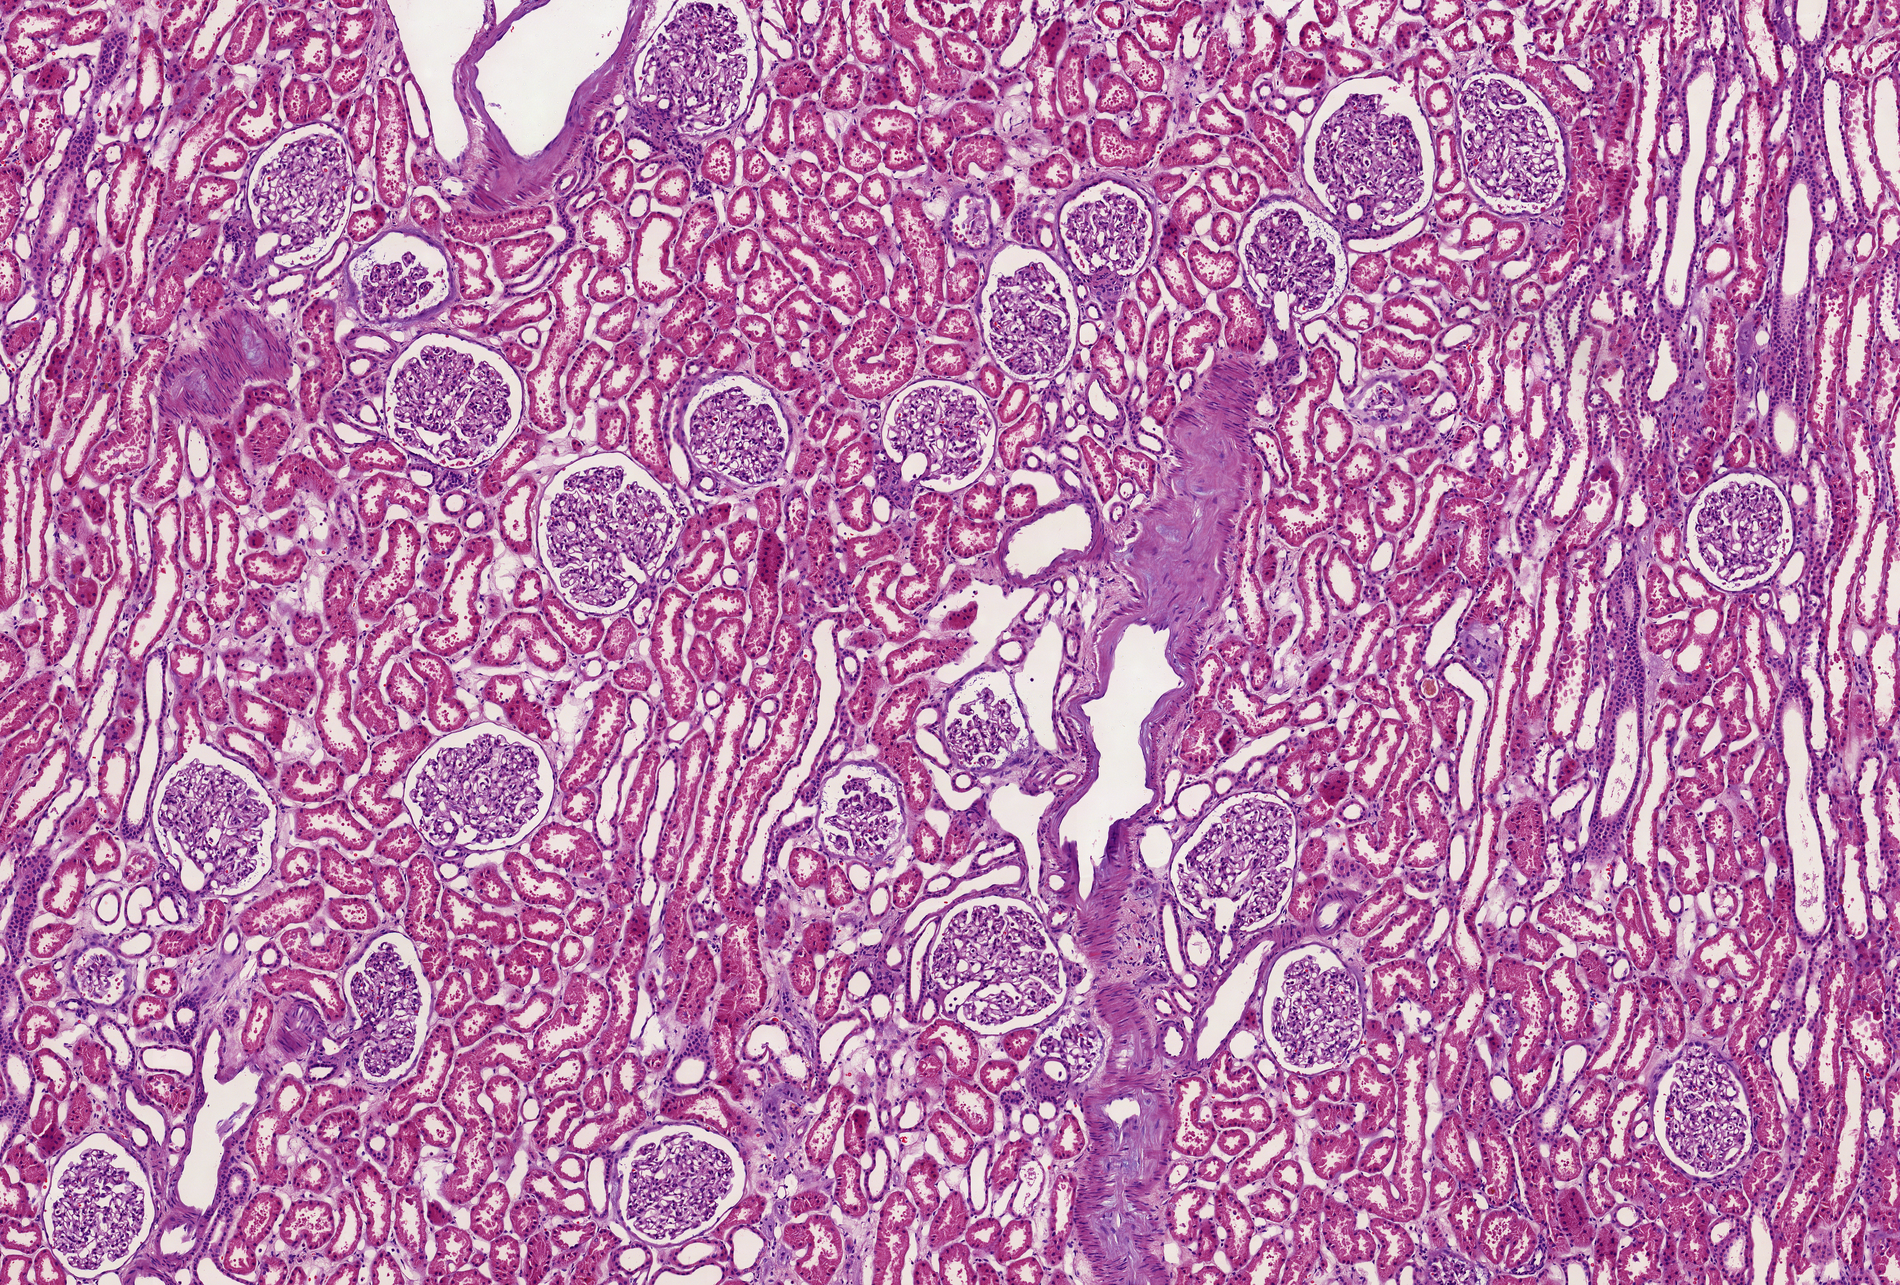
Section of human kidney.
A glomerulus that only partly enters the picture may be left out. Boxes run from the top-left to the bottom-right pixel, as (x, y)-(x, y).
25 glomeruli, none sclerosed.
Normal:
- (39, 1123)-(158, 1281)
- (76, 937)-(128, 1005)
- (150, 739)-(285, 905)
- (237, 122)-(352, 269)
- (337, 229)-(453, 324)
- (343, 921)-(441, 1086)
- (373, 326)-(523, 478)
- (397, 718)-(560, 863)
- (532, 449)-(681, 622)
- (603, 1123)-(750, 1248)
- (631, 0)-(765, 135) (cut by the edge)
- (666, 376)-(803, 501)
- (812, 758)-(906, 870)
- (878, 376)-(1003, 496)
- (924, 889)-(1072, 1040)
- (938, 665)-(1027, 775)
- (969, 242)-(1086, 388)
- (1049, 177)-(1159, 276)
- (1167, 790)-(1306, 938)
- (1240, 191)-(1352, 321)
- (1254, 941)-(1365, 1079)
- (1296, 71)-(1444, 231)
- (1454, 65)-(1574, 220)
- (1650, 1042)-(1752, 1184)
- (1680, 467)-(1795, 597)